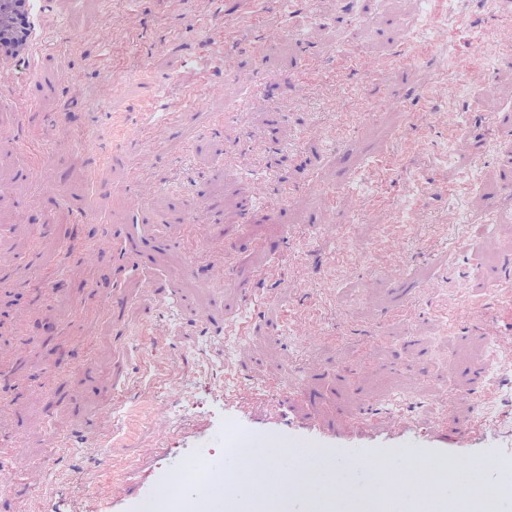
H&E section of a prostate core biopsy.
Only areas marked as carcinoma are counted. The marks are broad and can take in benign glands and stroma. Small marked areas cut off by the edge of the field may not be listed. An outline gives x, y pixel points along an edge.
Adenocarcinoma, Gleason pattern 3 in under 5% of the tissue.
Pattern 3:
48,0 0,0 0,211 25,186 25,133 40,58 48,57